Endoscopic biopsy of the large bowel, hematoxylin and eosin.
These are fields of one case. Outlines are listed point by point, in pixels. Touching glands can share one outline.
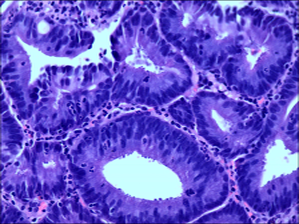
Glands in the picture above:
(190, 70) (146, 11) (99, 31) (17, 14) (0, 32) (0, 79) (43, 134) (70, 131) (112, 100) (167, 102) (191, 86)
(0, 89) (0, 182) (21, 198) (59, 196) (64, 190) (66, 173) (60, 145) (36, 142) (16, 157) (23, 129) (8, 111)
(0, 199) (0, 223) (30, 223) (24, 213) (13, 205)
(39, 222) (103, 223) (79, 203) (71, 200) (62, 200) (48, 207) (48, 213)
(72, 152) (74, 184) (112, 223) (186, 223) (227, 196) (223, 168) (147, 112) (90, 128)
(164, 1) (161, 25) (167, 40) (234, 90) (262, 94) (283, 74) (291, 53) (283, 17) (248, 6) (223, 13) (216, 0)
(170, 105) (169, 112) (177, 121) (190, 127) (194, 125) (190, 106) (184, 99) (181, 98)
(298, 58) (264, 118) (220, 93) (202, 91) (192, 102) (198, 133) (234, 160) (242, 197) (270, 215) (298, 203)
(242, 207) (231, 202) (222, 209) (205, 215) (193, 223) (251, 223)
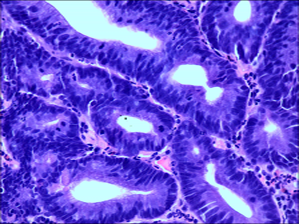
Glands in the picture above:
(0, 0) (55, 49) (97, 56) (100, 65) (146, 82) (158, 101) (186, 117) (175, 131) (173, 119) (140, 87) (67, 65) (6, 29) (0, 90) (12, 102) (0, 111) (0, 134) (22, 165) (0, 167) (0, 223) (157, 217) (173, 203) (176, 185) (149, 163) (125, 157) (162, 148) (172, 137) (182, 192) (202, 223) (279, 223) (267, 189) (208, 137) (234, 134) (247, 87) (196, 36) (193, 14) (183, 5); excluding (43, 97) (47, 93) (63, 94) (73, 104) (74, 107) (81, 113) (86, 115) (94, 123) (95, 131) (104, 134) (109, 144) (119, 149) (121, 154) (124, 156) (118, 158) (114, 155) (102, 153) (99, 148) (89, 147) (78, 137) (78, 124) (74, 113) (71, 110) (63, 107) (47, 106) (43, 101)
(209, 0) (202, 23) (209, 41) (249, 63) (281, 0)
(287, 0) (279, 14) (280, 21) (272, 25) (265, 43) (267, 54) (257, 69) (259, 84) (264, 90) (262, 104) (245, 125) (243, 142) (252, 163) (265, 162) (295, 172) (298, 169) (298, 0)
This is high-grade intraepithelial neoplasia.